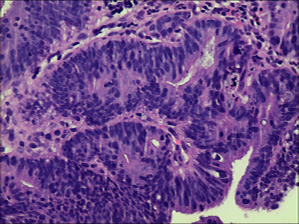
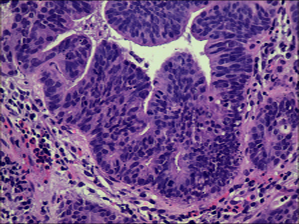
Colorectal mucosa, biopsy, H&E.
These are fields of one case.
Diagnosis: adenocarcinoma.